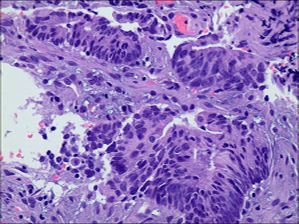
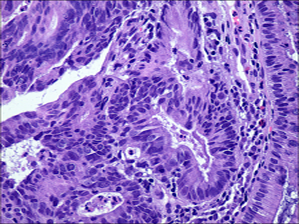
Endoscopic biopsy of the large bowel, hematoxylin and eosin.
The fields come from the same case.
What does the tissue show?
Adenocarcinoma.